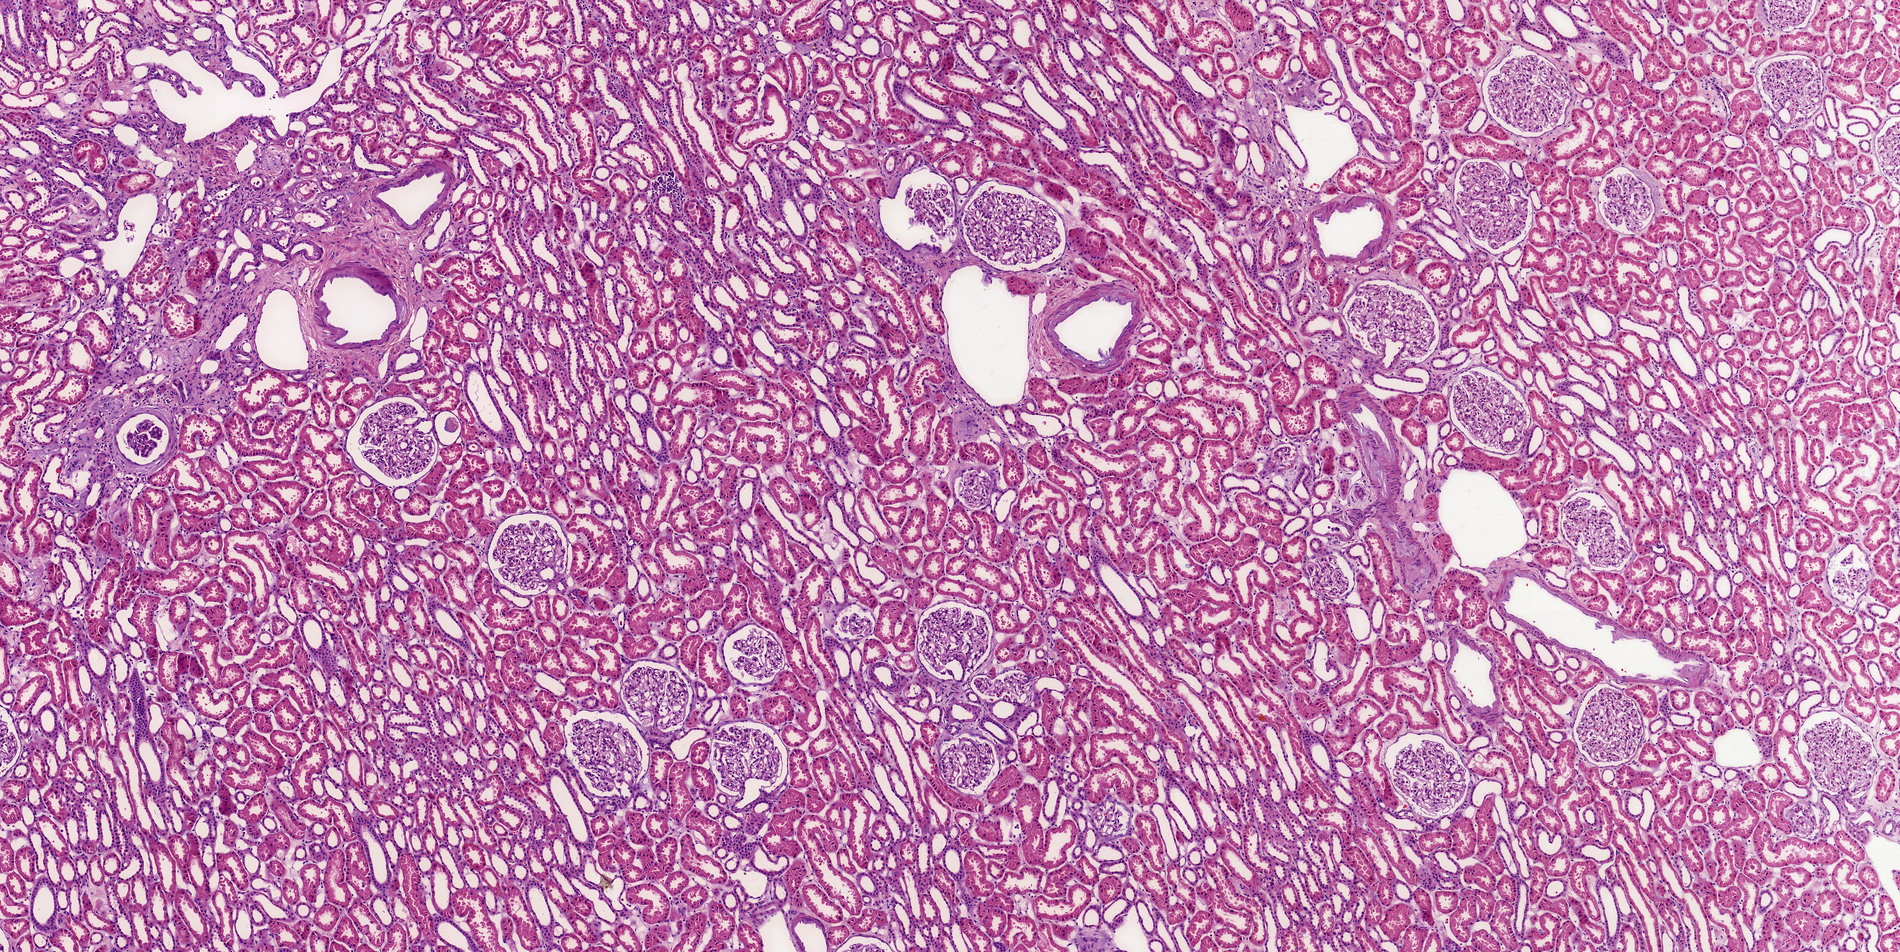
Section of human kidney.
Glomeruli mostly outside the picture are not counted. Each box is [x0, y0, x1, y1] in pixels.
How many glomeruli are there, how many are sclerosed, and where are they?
28 glomeruli, none sclerosed.
Normal:
- [111, 411, 174, 475]
- [342, 396, 439, 489]
- [487, 513, 572, 598]
- [562, 708, 653, 803]
- [621, 657, 697, 736]
- [708, 720, 791, 803]
- [721, 620, 786, 684]
- [831, 605, 875, 642]
- [874, 164, 958, 260]
- [912, 602, 996, 684]
- [937, 730, 999, 794]
- [953, 465, 995, 511]
- [961, 179, 1071, 276]
- [971, 667, 1034, 706]
- [1088, 795, 1133, 842]
- [1304, 548, 1359, 603]
- [1341, 277, 1442, 373]
- [1383, 729, 1474, 821]
- [1446, 365, 1533, 455]
- [1451, 154, 1533, 252]
- [1481, 42, 1573, 139]
- [1559, 489, 1635, 571]
- [1571, 683, 1645, 768]
- [1597, 163, 1657, 236]
- [1757, 50, 1826, 131]
- [1790, 804, 1825, 839]
- [1798, 707, 1881, 799]
- [1826, 544, 1873, 611]